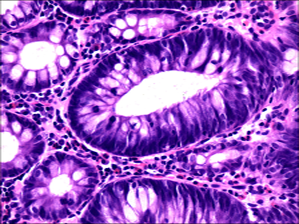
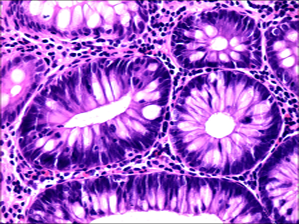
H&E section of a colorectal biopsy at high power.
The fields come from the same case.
Impression: low-grade intraepithelial neoplasia.